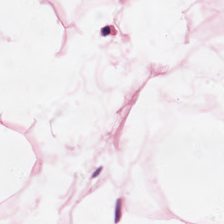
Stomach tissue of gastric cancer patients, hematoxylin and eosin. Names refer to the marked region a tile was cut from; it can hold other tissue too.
Region of adipose tissue.
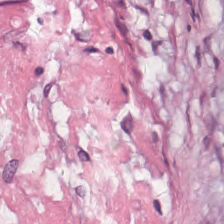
Region of stroma.
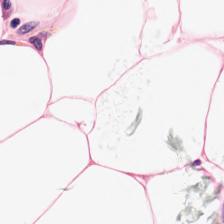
Region of adipose tissue.
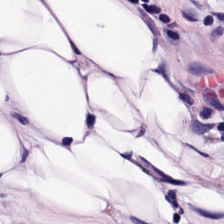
Region of adipose tissue.
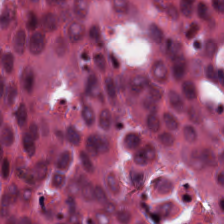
Region of tumor epithelium.
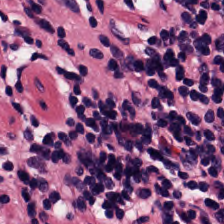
Region of lymphocyte aggregate.
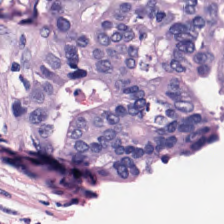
Region of tumor epithelium.
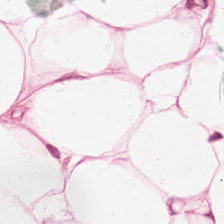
Region of adipose tissue.